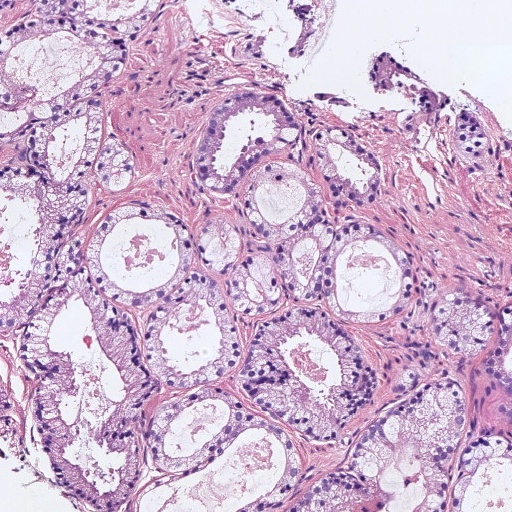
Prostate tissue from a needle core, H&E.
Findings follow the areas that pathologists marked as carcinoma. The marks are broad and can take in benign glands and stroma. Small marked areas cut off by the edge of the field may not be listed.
Adenocarcinoma, Gleason pattern 3 in about 80% of the tissue.